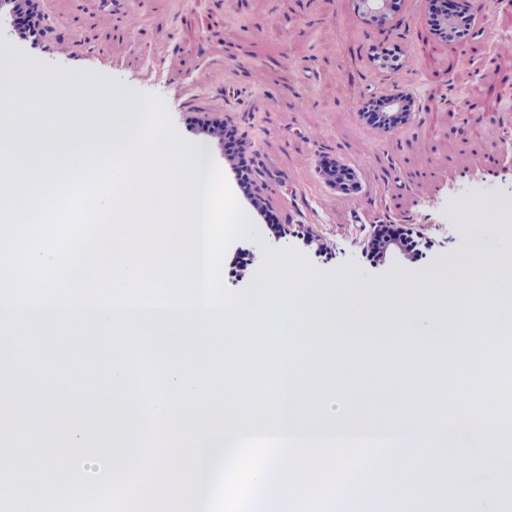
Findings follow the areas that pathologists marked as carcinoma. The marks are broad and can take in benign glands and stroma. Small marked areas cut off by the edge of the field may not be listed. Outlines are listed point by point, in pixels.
Prostate biopsy, hematoxylin and eosin, 10×.
No carcinoma. Benign prostate.